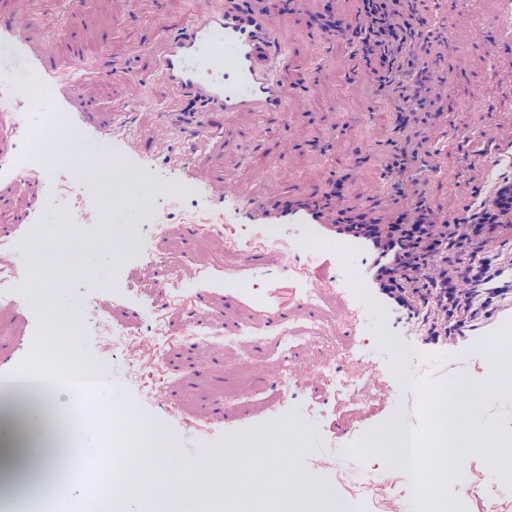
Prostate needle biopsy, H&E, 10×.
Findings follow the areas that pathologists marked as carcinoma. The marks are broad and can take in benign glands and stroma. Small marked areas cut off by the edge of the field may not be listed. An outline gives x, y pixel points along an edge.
Benign prostatic tissue; no carcinoma.